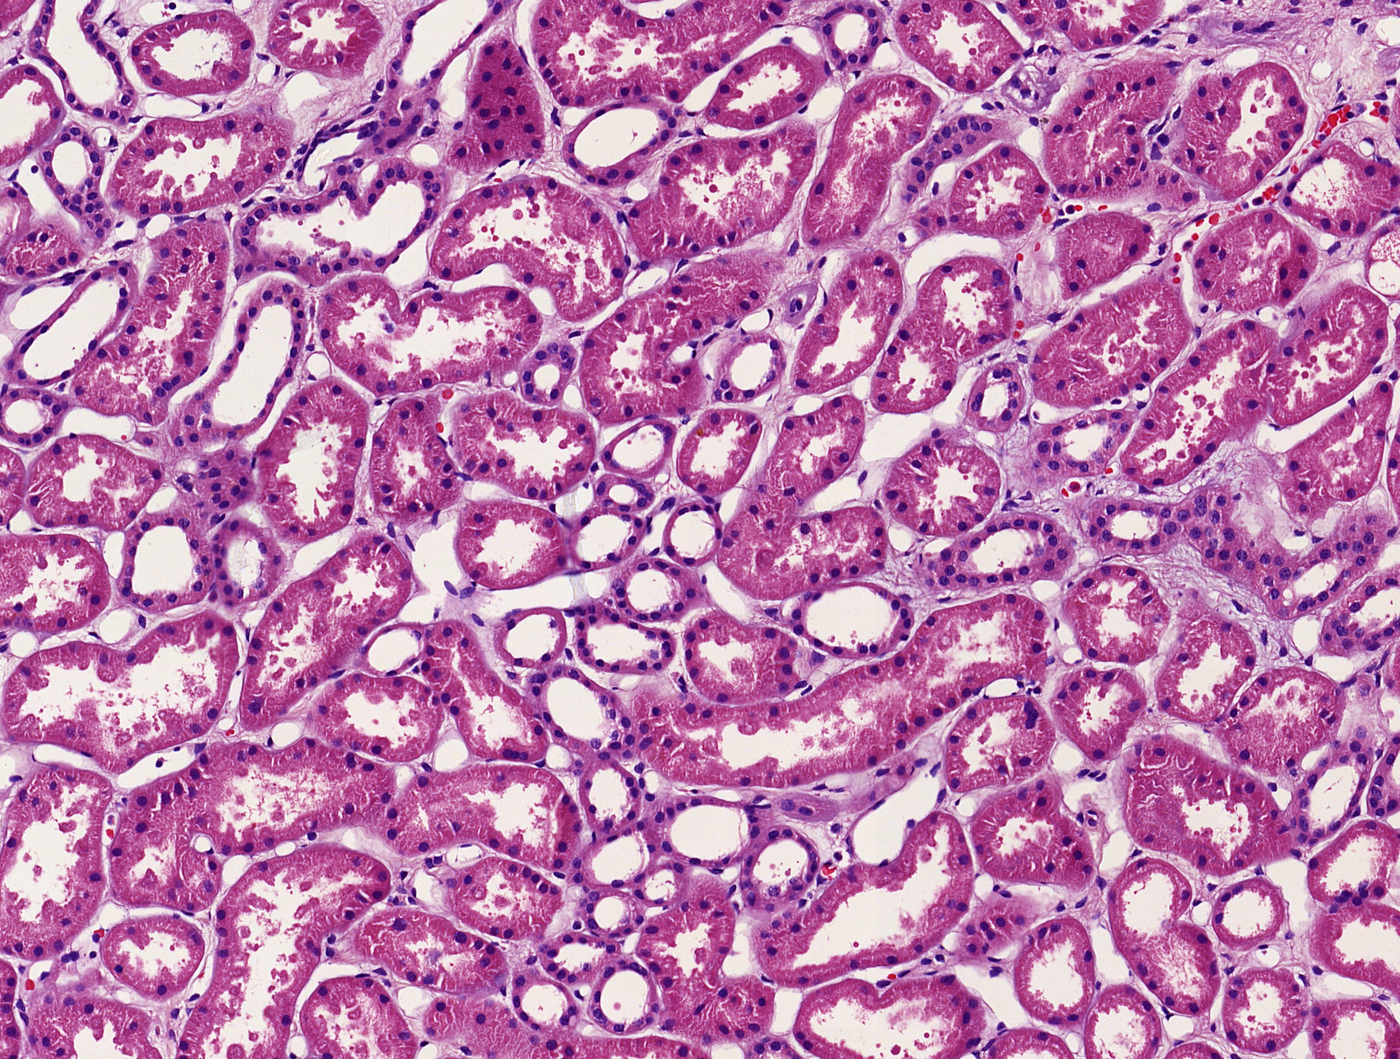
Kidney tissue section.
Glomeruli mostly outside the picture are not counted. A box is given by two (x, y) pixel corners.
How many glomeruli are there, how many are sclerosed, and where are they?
No glomeruli in this field.